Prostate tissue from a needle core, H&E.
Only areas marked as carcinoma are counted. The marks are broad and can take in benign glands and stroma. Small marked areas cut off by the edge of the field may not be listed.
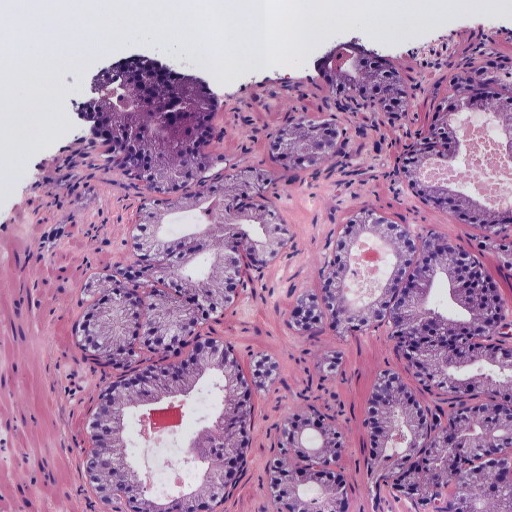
Adenocarcinoma, Gleason pattern 3 in about 75% of the tissue.